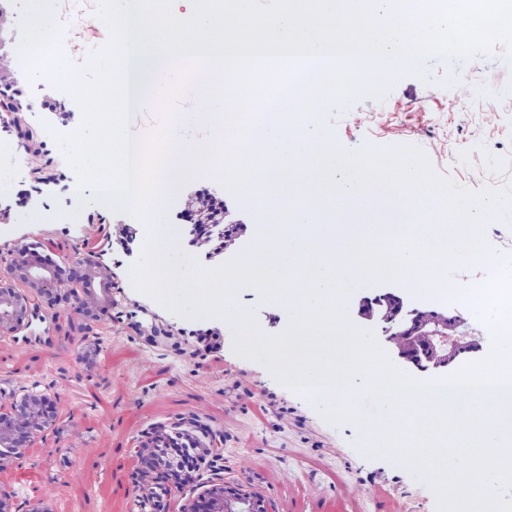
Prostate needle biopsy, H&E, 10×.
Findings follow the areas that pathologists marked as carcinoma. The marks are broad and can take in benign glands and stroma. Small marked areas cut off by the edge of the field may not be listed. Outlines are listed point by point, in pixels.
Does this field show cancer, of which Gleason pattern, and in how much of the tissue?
Yes: adenocarcinoma, Gleason pattern 3.
Pattern 3 in about 20% of the tissue.
Pattern 3:
36,391 21,391 7,399 0,390 0,466 11,465 59,428 61,412
0,281 0,335 11,340 25,335 38,317 50,310 90,327 119,327 122,323 119,293 92,262 68,262 19,252 9,262 9,275
128,439 128,511 274,511 268,500 226,484 209,484 186,500 177,511 172,503 181,490 191,489 194,484 203,482 220,465 220,452 207,431 197,423 180,422 172,417 157,418 134,431